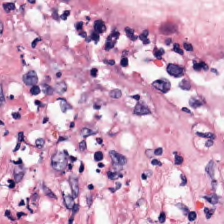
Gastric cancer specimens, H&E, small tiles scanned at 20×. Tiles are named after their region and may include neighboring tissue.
Tissue class: debris.
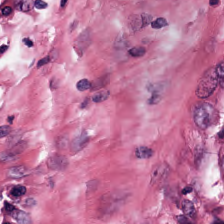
Tissue class: stroma.
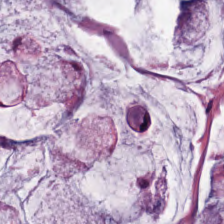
Tissue class: mucus.
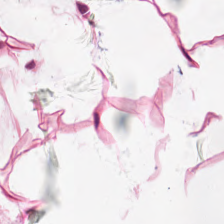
Tissue class: adipose tissue.
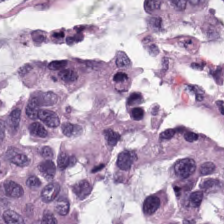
Tissue class: tumor epithelium.
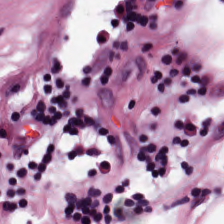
Tissue class: lymphocyte aggregate.